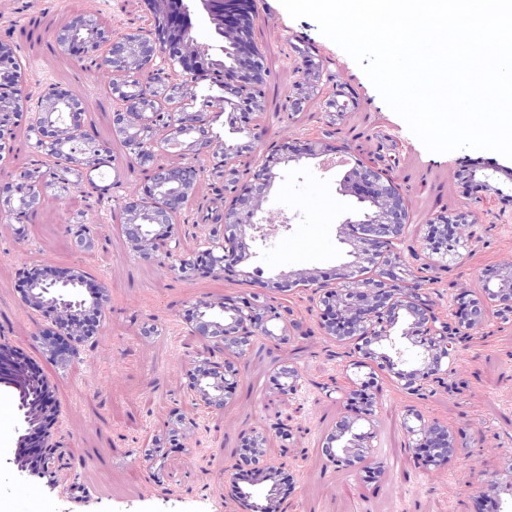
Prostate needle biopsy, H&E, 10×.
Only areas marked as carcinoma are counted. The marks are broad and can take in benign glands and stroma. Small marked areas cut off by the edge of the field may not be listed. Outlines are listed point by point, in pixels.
Diagnosis: adenocarcinoma
Gleason pattern 4: about 25% of the tissue
Pattern 4:
4,254 32,257 50,203 80,262 97,262 93,229 106,221 134,262 178,266 189,250 216,243 226,206 263,150 302,137 334,141 354,124 356,103 335,85 315,36 290,41 295,65 278,89 220,89 175,77 146,37 98,10 66,8 41,38 44,78 0,195